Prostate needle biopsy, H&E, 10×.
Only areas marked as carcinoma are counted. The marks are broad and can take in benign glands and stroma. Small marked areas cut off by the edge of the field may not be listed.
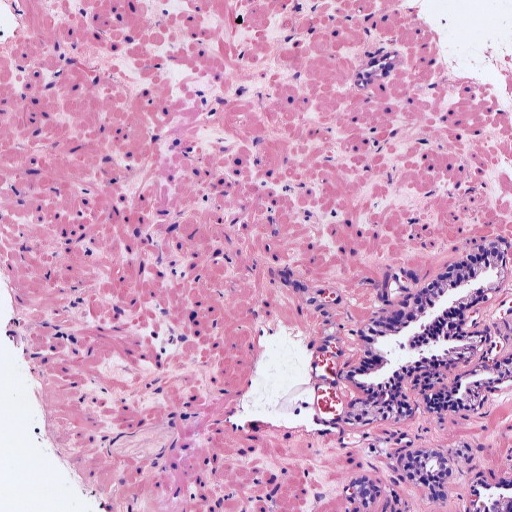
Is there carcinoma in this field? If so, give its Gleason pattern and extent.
Benign prostatic tissue; no carcinoma.